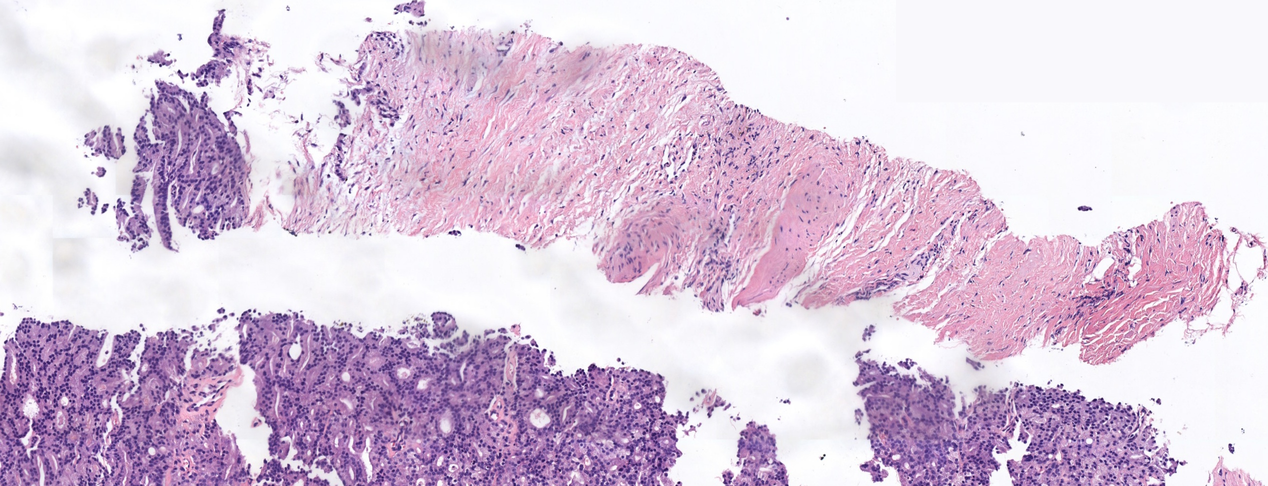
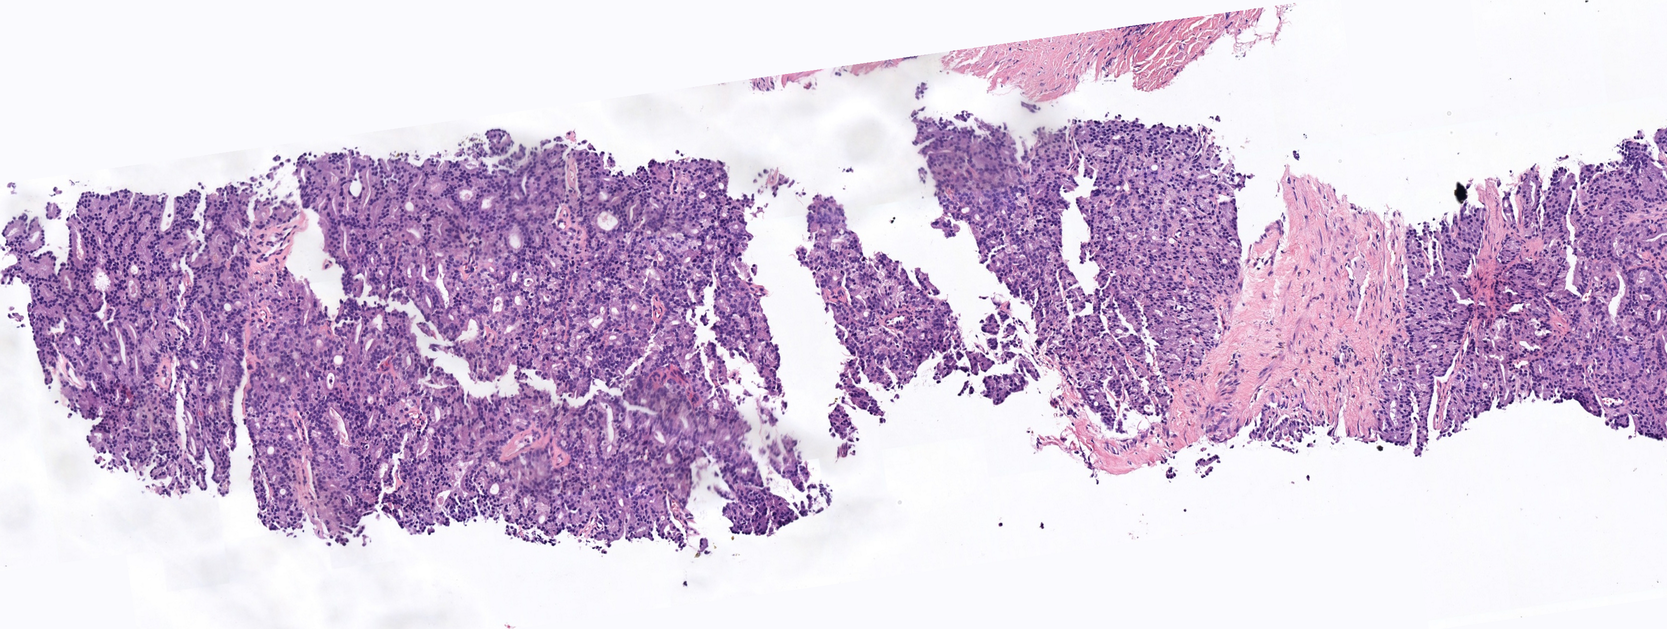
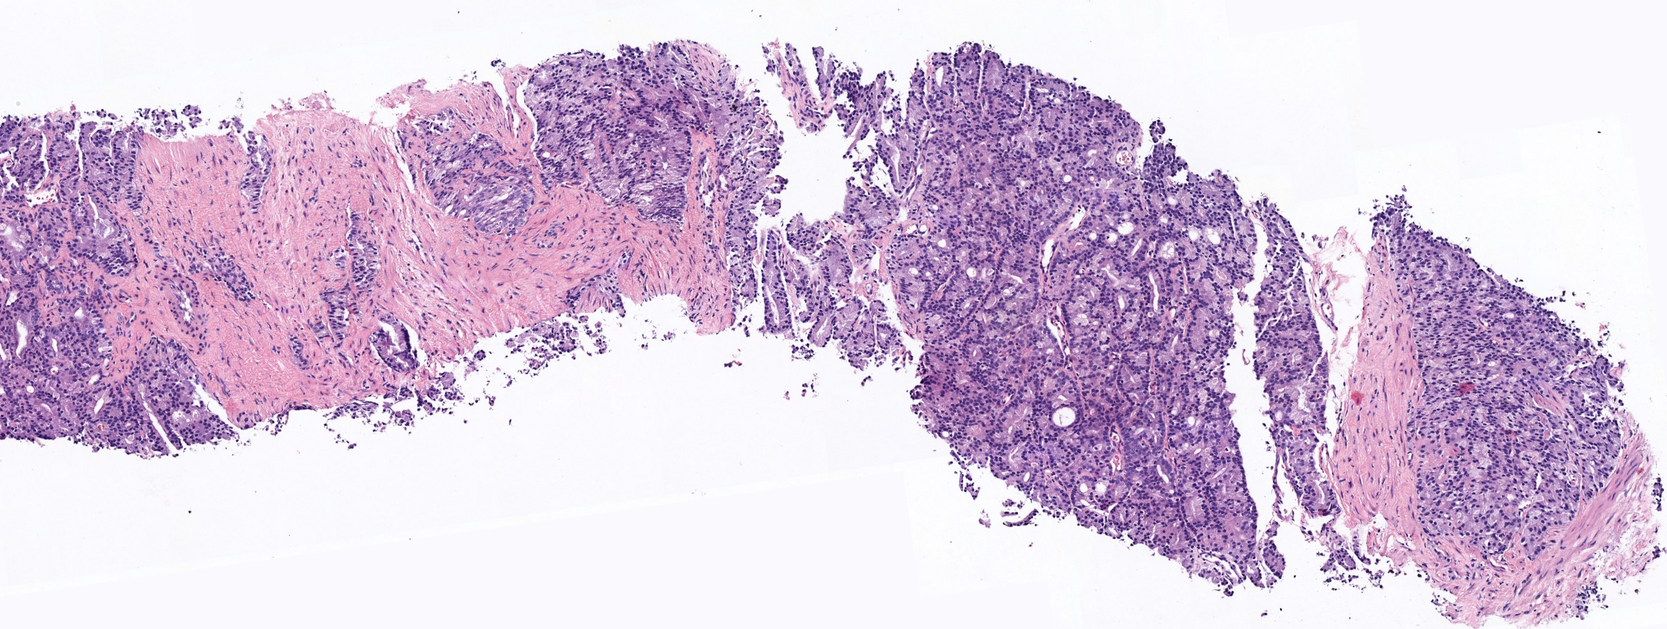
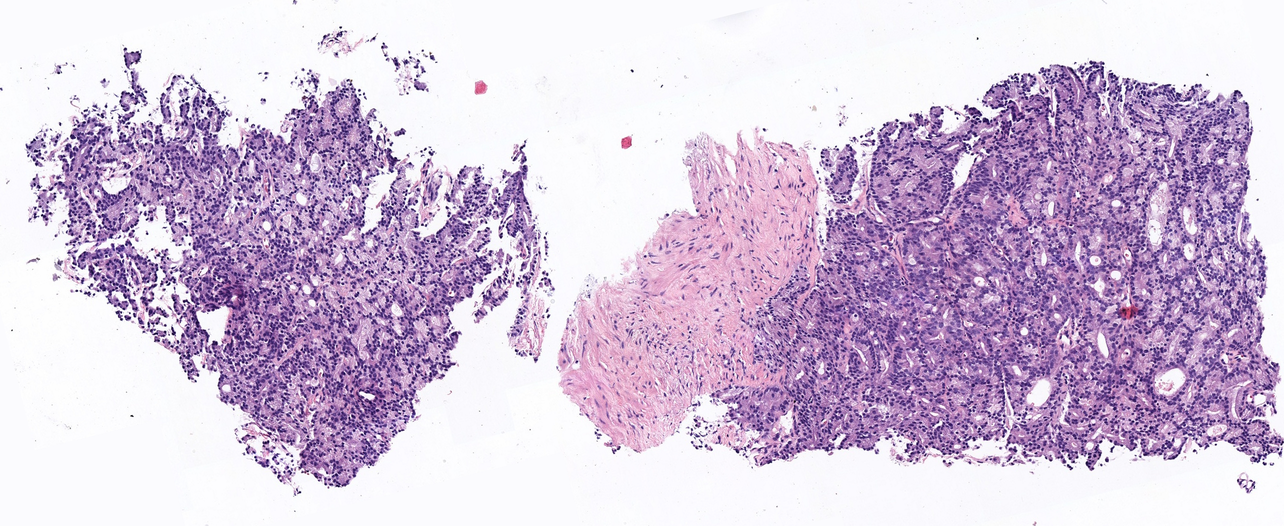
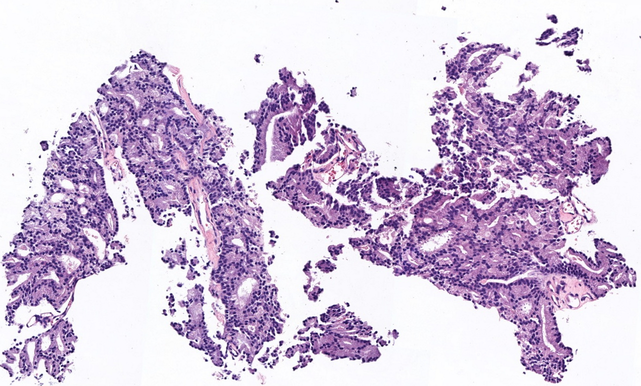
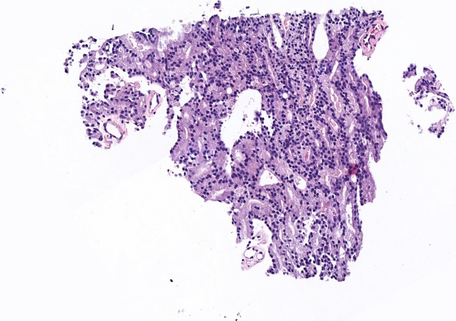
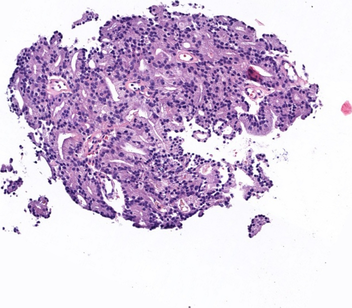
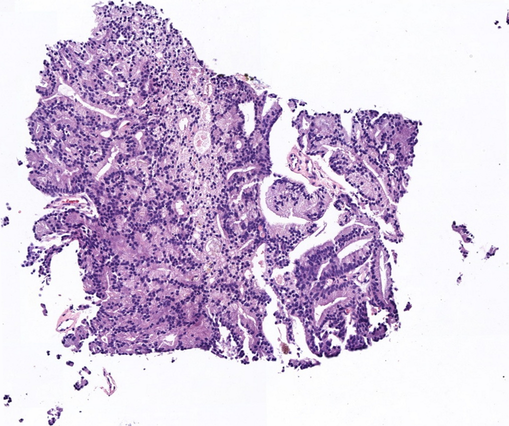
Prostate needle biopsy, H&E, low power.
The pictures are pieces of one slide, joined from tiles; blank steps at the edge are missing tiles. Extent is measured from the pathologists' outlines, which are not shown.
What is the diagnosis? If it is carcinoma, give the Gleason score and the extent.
Adenocarcinoma of the prostate. The tumor in these pieces is Gleason pattern 4 and involves about 35% of the tissue.
The biopsy was reported as Gleason score 4+5=9, grade group 5.
Cribriform pattern 4 is present.